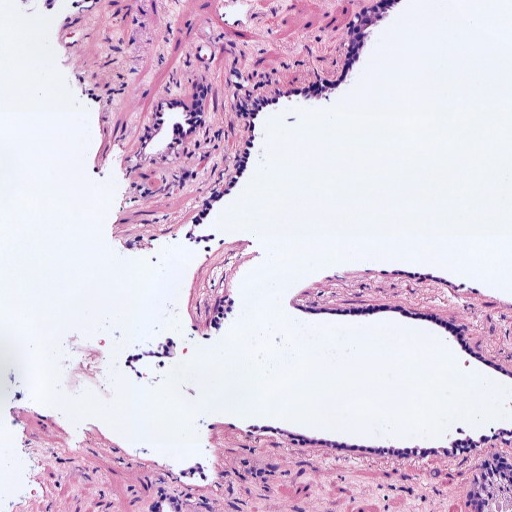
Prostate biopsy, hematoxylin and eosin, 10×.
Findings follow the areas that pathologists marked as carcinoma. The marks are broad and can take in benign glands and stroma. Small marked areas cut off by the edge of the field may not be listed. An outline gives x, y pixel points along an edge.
No carcinoma. Benign prostate.